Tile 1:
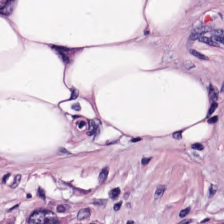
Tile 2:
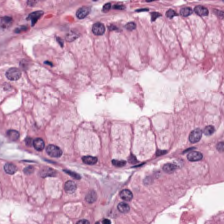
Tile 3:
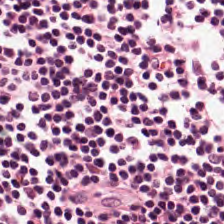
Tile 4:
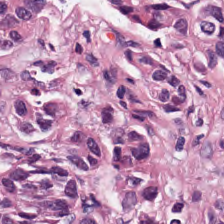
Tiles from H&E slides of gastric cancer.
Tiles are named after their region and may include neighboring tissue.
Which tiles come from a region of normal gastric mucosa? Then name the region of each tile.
Tile 2.
Tile 1: adipose tissue.
Tile 2: normal gastric mucosa.
Tile 3: lymphocyte aggregate.
Tile 4: tumor epithelium.